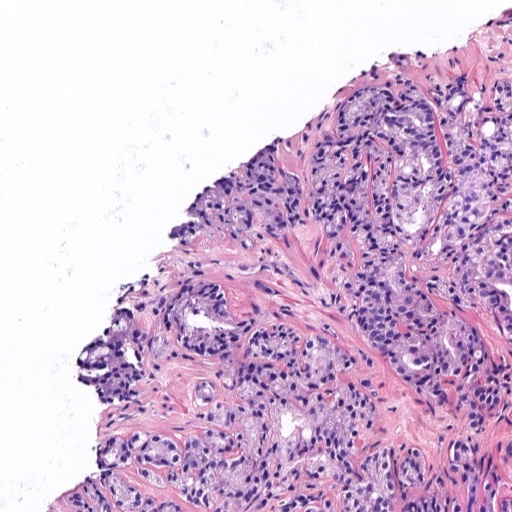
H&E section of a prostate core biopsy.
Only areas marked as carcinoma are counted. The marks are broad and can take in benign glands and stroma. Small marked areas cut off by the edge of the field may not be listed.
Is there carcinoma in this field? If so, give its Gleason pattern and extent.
Yes: prostatic adenocarcinoma, Gleason pattern 4.
Pattern 4 in about 60% of the tissue.